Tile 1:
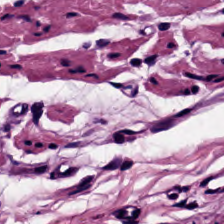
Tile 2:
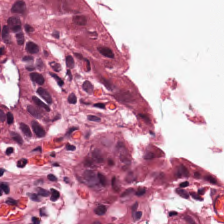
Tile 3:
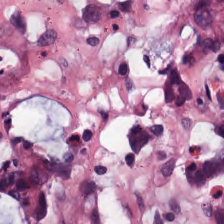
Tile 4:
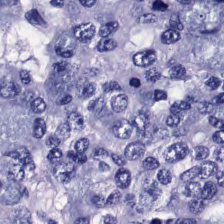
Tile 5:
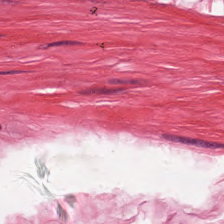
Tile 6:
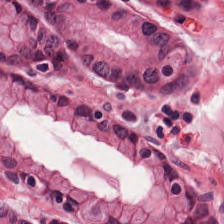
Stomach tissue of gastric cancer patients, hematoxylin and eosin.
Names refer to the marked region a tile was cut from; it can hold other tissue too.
Tile 1: smooth muscle.
Tile 2: tumor epithelium.
Tile 3: tumor epithelium.
Tile 4: tumor epithelium.
Tile 5: smooth muscle.
Tile 6: normal gastric mucosa.